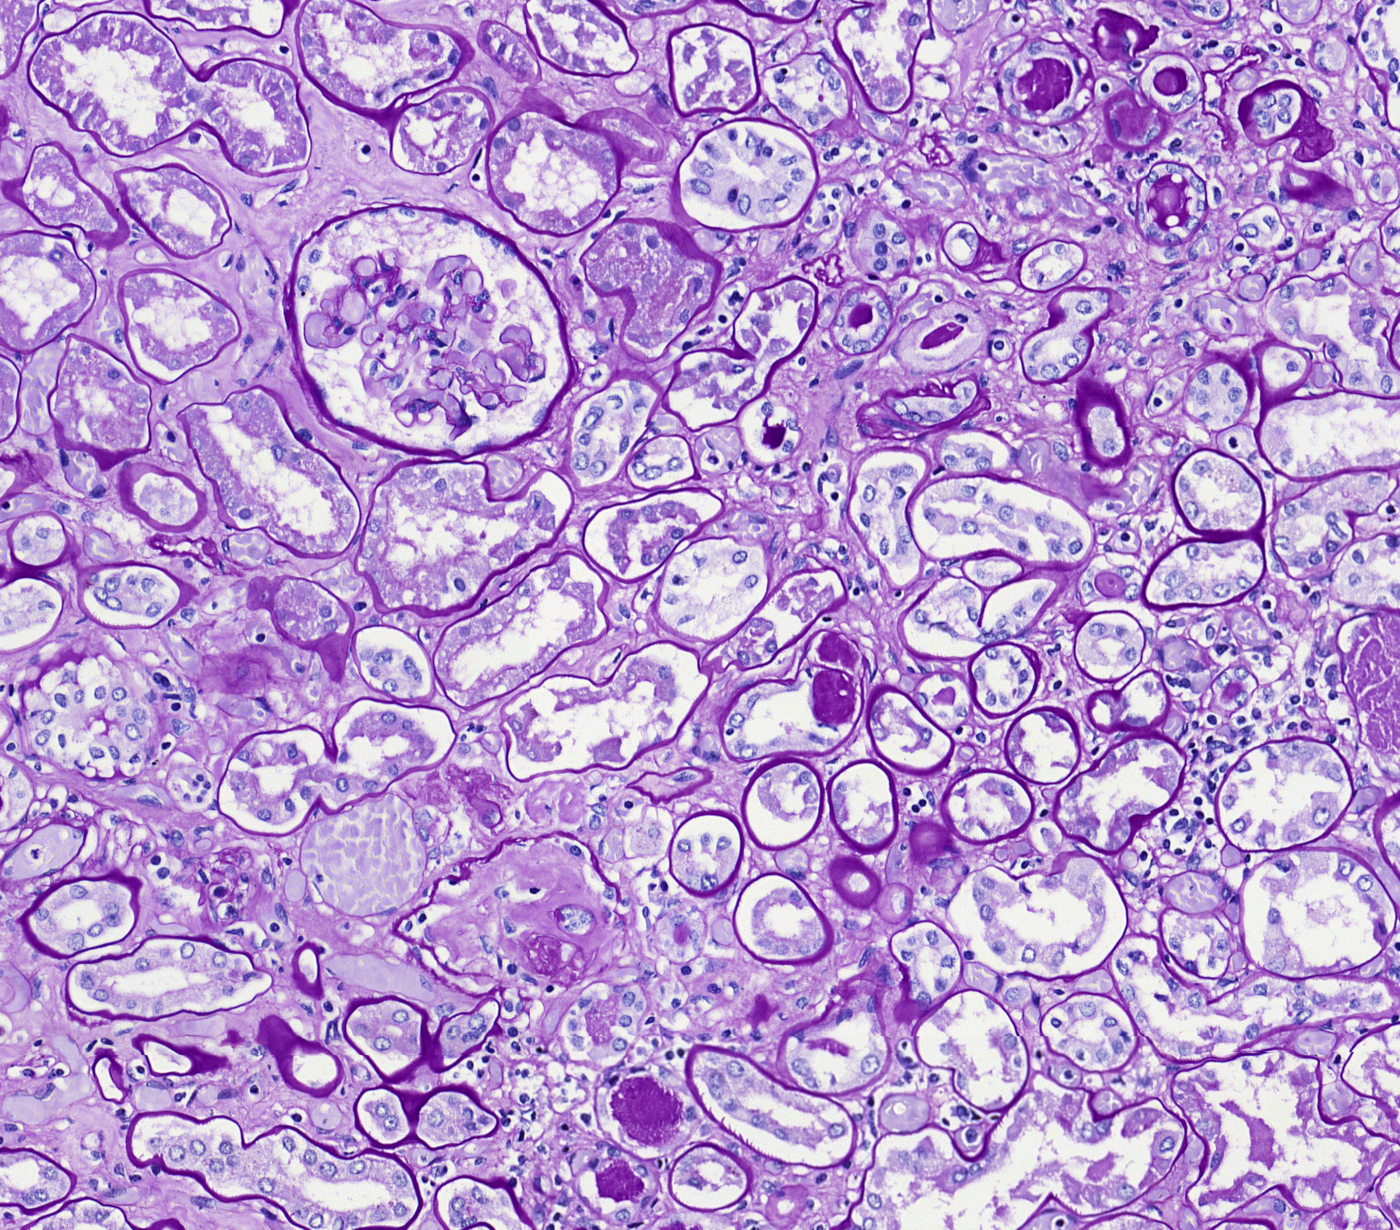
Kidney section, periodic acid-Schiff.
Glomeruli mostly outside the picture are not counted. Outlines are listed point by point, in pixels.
One normal glomerulus.
Normal:
- (324, 219) (292, 269) (295, 329) (319, 404) (353, 439) (427, 456) (483, 447) (541, 420) (573, 375) (571, 316) (542, 264) (500, 229) (440, 206) (379, 205)